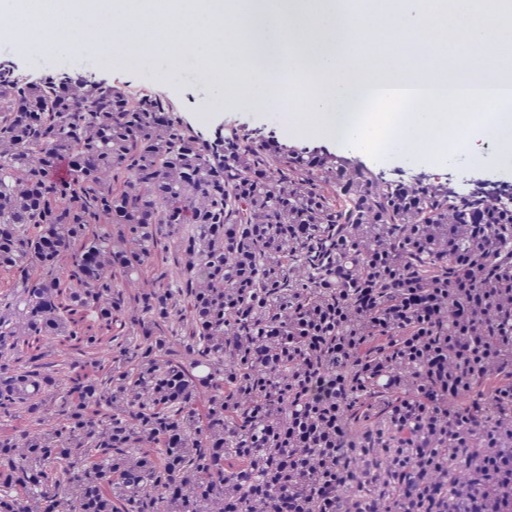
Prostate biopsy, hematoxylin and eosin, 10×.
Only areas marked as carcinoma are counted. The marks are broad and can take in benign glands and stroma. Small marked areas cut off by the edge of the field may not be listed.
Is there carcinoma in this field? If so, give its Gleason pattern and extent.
Yes: prostatic adenocarcinoma, Gleason pattern 5.
Pattern 5 in about 90% of the tissue.